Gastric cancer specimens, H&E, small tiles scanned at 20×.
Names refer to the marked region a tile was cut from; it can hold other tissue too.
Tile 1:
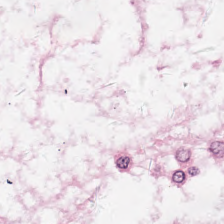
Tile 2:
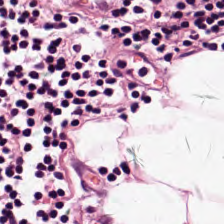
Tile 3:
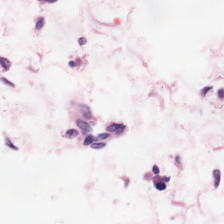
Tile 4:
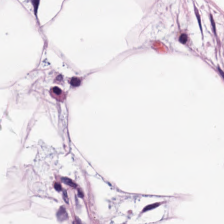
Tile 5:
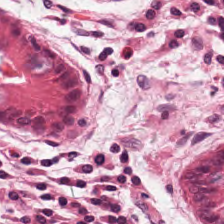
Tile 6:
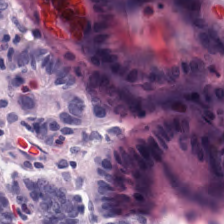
Tile 1: mucus.
Tile 2: lymphocyte aggregate.
Tile 3: mucus.
Tile 4: adipose tissue.
Tile 5: normal mucosa.
Tile 6: tumor epithelium.